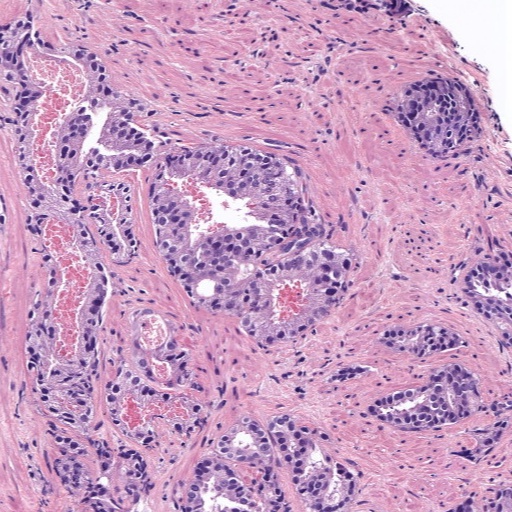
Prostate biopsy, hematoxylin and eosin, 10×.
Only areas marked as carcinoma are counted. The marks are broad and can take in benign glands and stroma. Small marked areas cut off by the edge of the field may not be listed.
Diagnosis: prostatic adenocarcinoma
Gleason pattern 4: about 40% of the tissue
Gleason pattern 3: under 5% of the tissue
Cribriform pattern: absent.